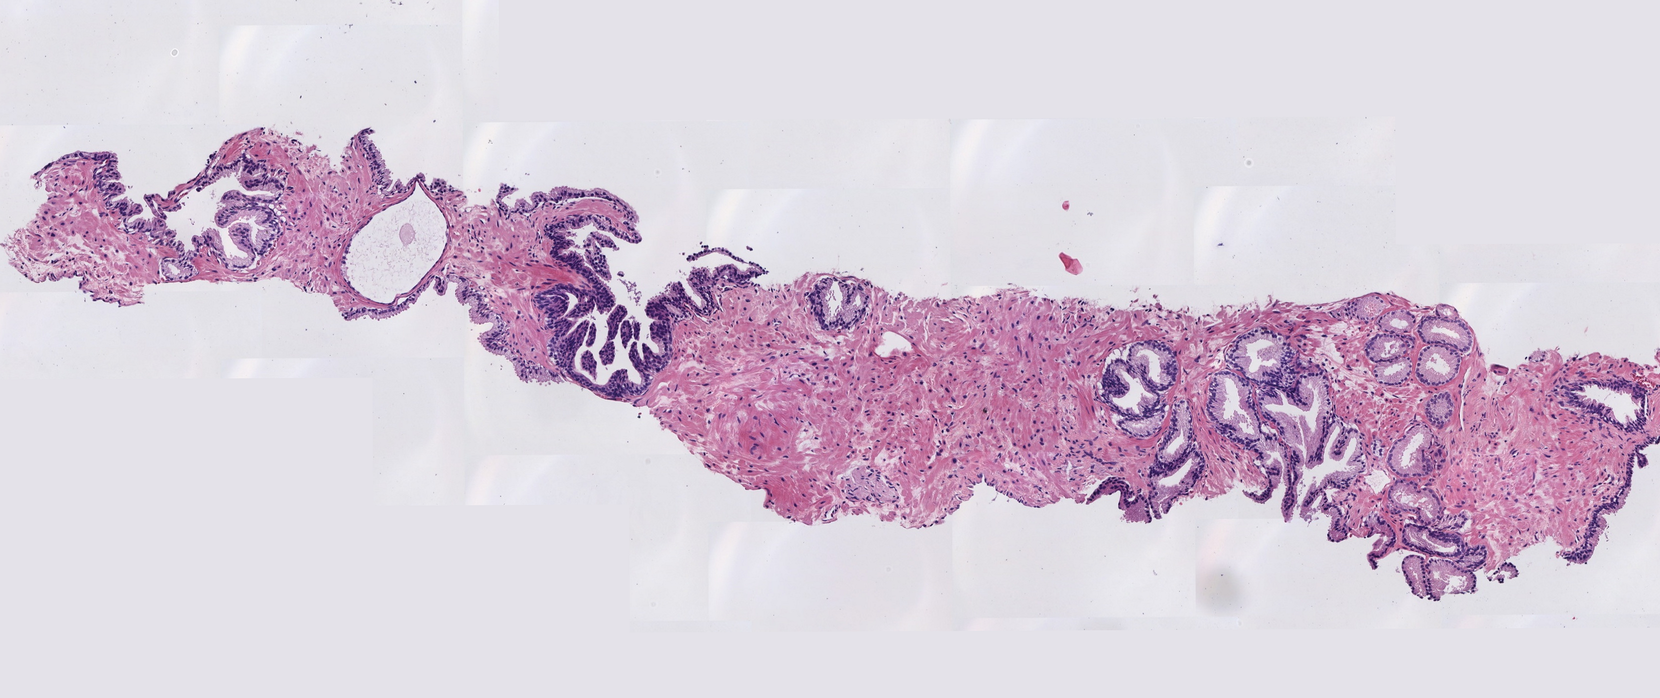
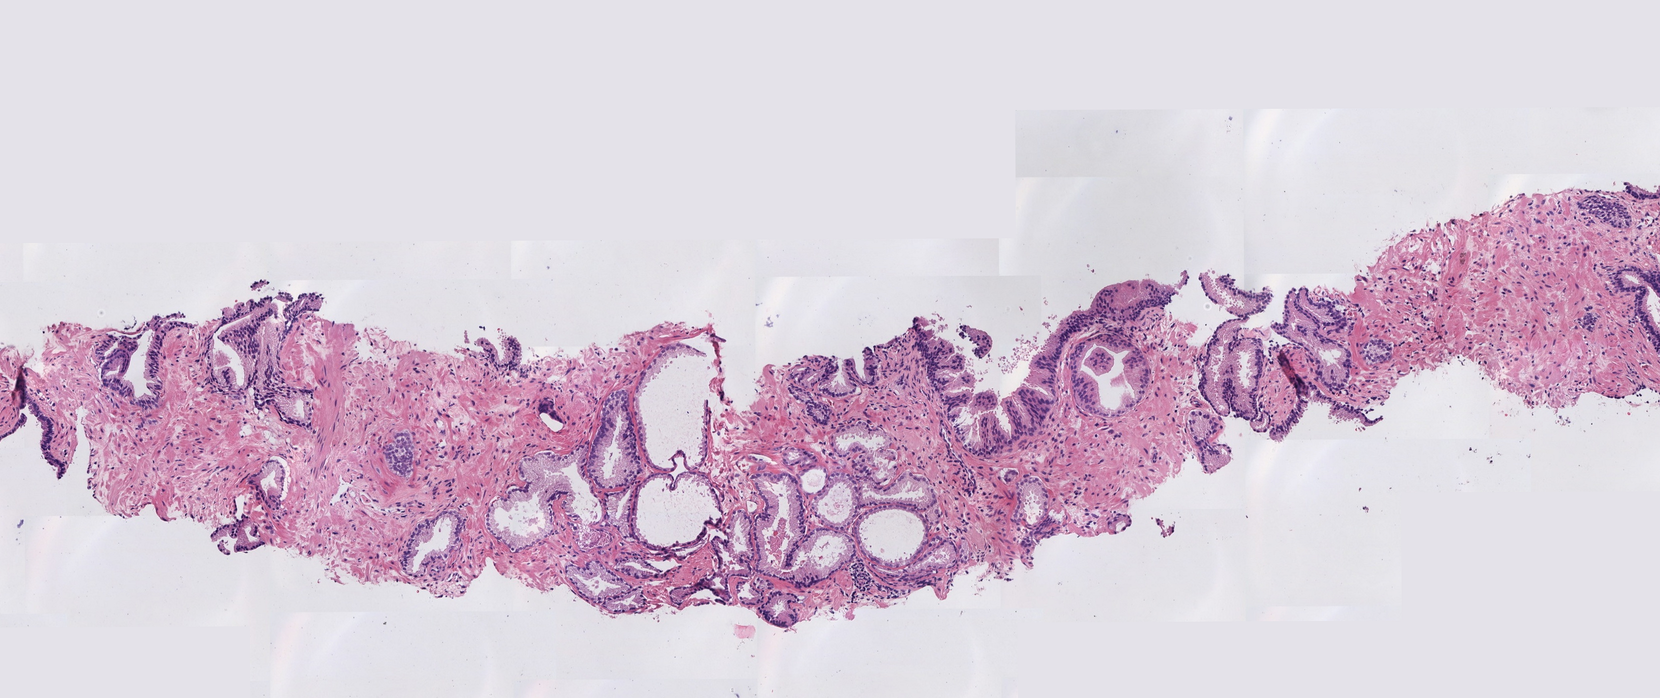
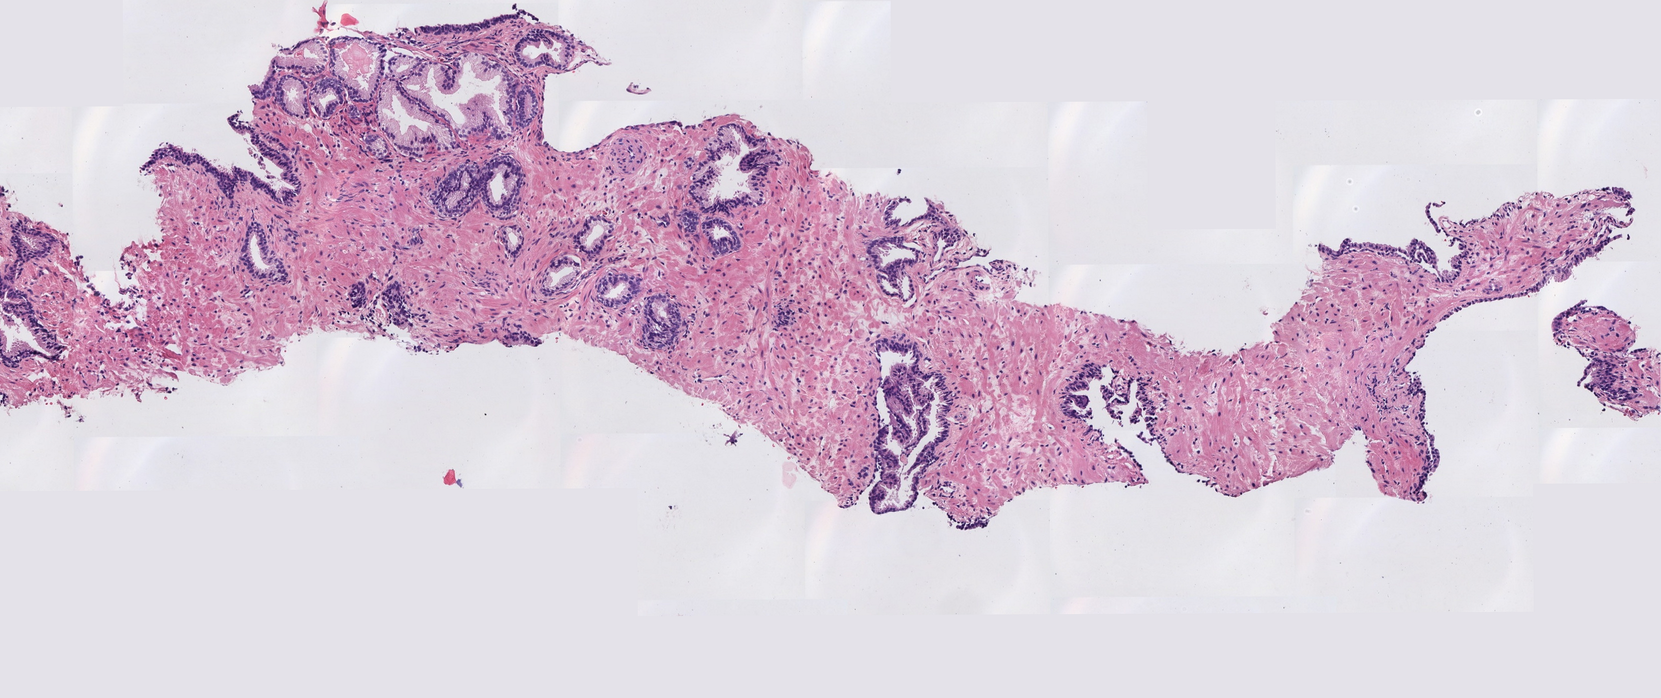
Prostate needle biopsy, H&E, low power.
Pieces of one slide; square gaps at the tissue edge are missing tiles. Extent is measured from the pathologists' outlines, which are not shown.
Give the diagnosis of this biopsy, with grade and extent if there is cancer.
Adenocarcinoma of the prostate, Gleason score 3+3=6, grade group 1.
Carcinoma involves about 10% of the tissue.